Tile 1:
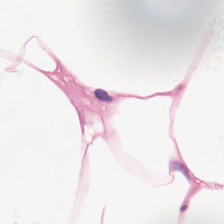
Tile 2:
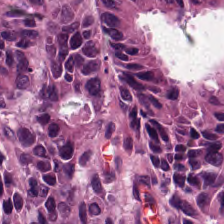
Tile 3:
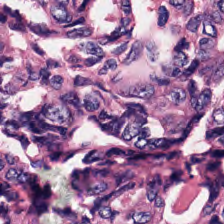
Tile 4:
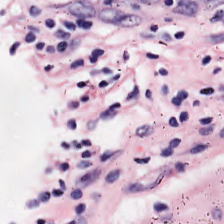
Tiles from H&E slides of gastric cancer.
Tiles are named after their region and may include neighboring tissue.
Tile 1: adipose tissue.
Tile 2: tumor epithelium.
Tile 3: tumor epithelium.
Tile 4: normal gastric mucosa.